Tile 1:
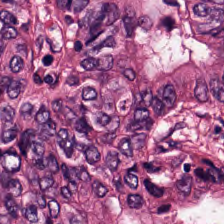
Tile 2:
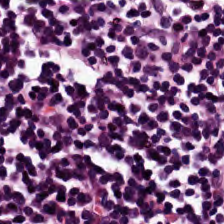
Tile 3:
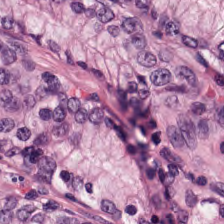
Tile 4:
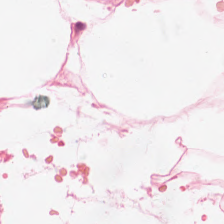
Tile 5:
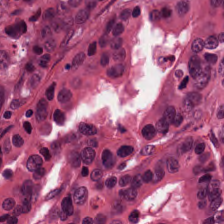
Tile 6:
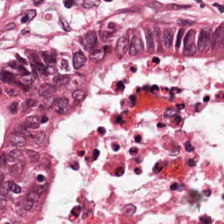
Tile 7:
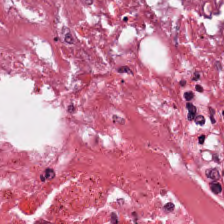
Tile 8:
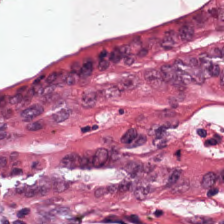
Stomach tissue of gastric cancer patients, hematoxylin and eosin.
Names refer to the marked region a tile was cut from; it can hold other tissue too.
Tile 1: tumor epithelium.
Tile 2: lymphocyte aggregate.
Tile 3: tumor epithelium.
Tile 4: adipose tissue.
Tile 5: tumor epithelium.
Tile 6: tumor epithelium.
Tile 7: debris.
Tile 8: tumor epithelium.